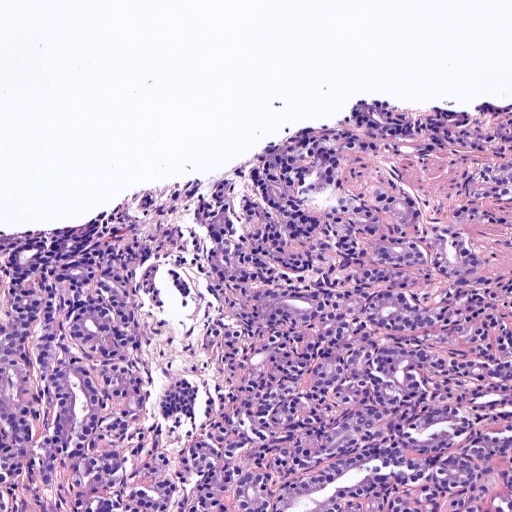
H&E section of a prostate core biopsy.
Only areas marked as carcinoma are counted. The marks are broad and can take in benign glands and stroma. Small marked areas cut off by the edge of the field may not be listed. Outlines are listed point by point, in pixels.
Adenocarcinoma of the prostate, Gleason pattern 4 in about 70% of the tissue.
No cribriform glands.
Pattern 4:
418,210 386,185 260,153 239,224 201,263 222,400 169,469 137,349 132,229 63,260 1,249 0,511 427,511 403,436 428,353
455,293 443,300 439,317 446,329 470,338 473,348 466,354 445,353 431,367 414,431 427,437 465,430 467,445 455,455 439,455 433,473 446,484 478,486 482,502 462,511 511,511 511,306